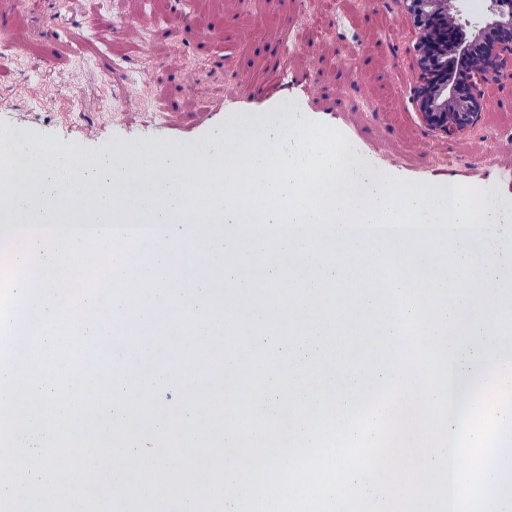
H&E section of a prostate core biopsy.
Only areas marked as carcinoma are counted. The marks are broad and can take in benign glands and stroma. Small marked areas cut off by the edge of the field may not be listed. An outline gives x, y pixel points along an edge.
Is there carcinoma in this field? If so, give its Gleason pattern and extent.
Benign prostatic tissue; no carcinoma.